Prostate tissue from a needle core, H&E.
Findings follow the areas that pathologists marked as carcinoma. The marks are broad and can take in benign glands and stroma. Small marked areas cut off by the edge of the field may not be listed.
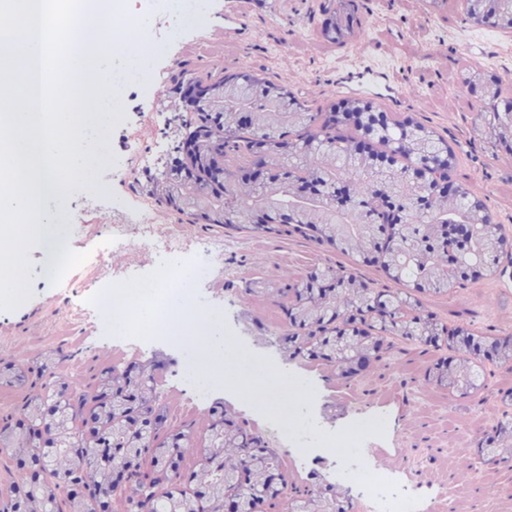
Adenocarcinoma, Gleason pattern 4 in about 65% of the tissue.
Cribriform pattern: absent.